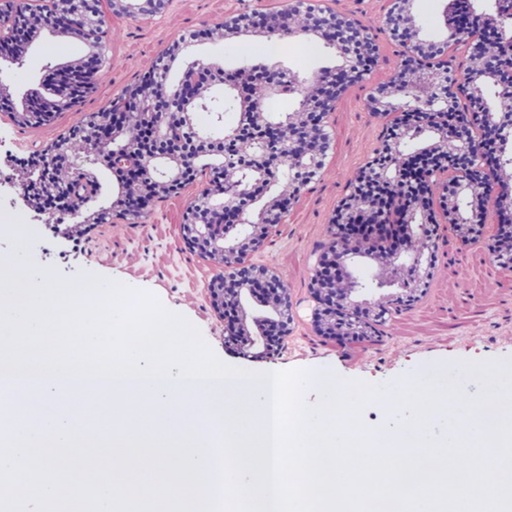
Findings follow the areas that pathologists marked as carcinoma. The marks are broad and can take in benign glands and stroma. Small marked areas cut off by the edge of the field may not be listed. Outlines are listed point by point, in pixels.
Prostate needle biopsy, H&E, 10×.
Adenocarcinoma, Gleason pattern 4 in about 60% and pattern 3 in about 15% of the tissue.
Cribriform glands are present.
Pattern 4:
378,37 319,1 192,25 98,112 32,153 3,156 28,211 80,243 119,220 143,222 211,172 182,215 182,243 210,268 243,266 322,183 338,154 330,113 377,67
511,0 489,8 440,0 440,37 424,36 417,0 394,0 384,13 386,39 409,56 363,103 389,122 334,201 330,231 306,263 309,292 294,303 302,325 331,348 362,353 386,343 381,328 430,295 442,259 434,182 443,168 477,167 481,137 499,215 489,265 511,273
Pattern 3:
4,127 19,137 84,105 92,93 93,70 109,45 112,20 161,14 176,0 2,0 16,2 0,6
263,261 222,270 208,280 209,296 226,325 222,334 226,351 236,359 258,364 274,362 297,329 297,316 293,315 282,275
484,172 461,173 449,177 442,186 441,203 445,222 464,250 479,243 485,233 485,223 492,208 493,185